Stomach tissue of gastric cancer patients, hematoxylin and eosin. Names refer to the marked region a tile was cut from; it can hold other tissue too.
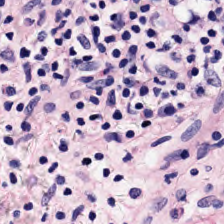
Tissue class: lymphocyte aggregate.
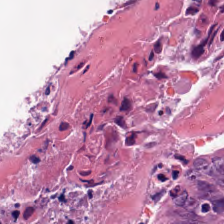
Tissue class: debris.
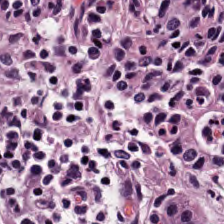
Tissue class: lymphocyte aggregate.
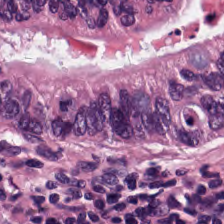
Tissue class: tumor epithelium.
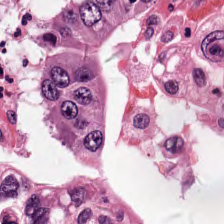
Tissue class: tumor epithelium.
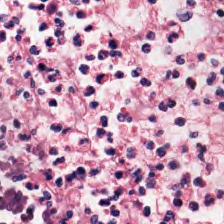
Tissue class: debris.